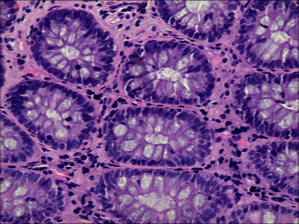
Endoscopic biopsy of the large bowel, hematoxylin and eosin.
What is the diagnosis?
Bland colorectal crypts without dysplasia.